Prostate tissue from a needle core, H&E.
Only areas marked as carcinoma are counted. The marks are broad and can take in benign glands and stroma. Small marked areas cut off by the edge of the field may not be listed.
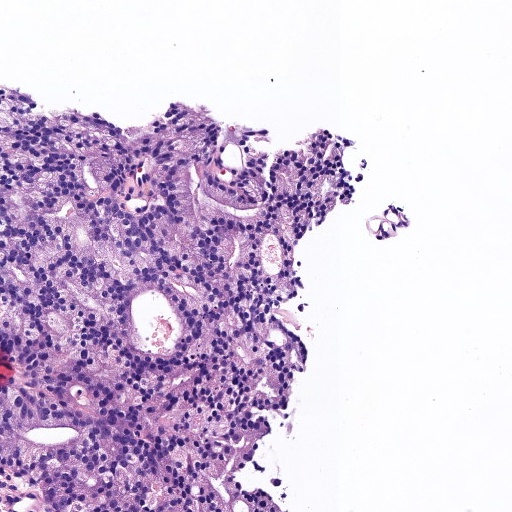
Adenocarcinoma of the prostate, Gleason pattern 4 in nearly all of the tissue.
Cribriform glands are present.